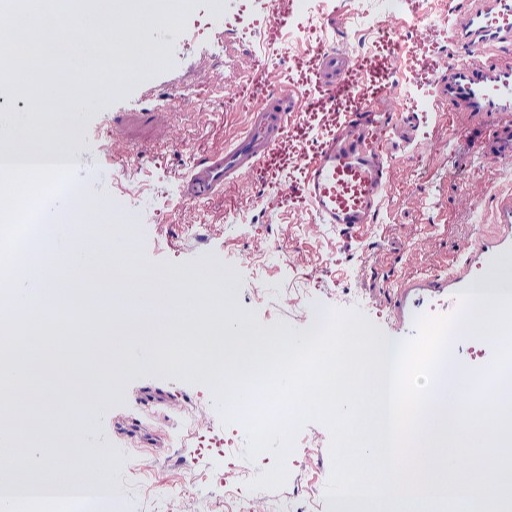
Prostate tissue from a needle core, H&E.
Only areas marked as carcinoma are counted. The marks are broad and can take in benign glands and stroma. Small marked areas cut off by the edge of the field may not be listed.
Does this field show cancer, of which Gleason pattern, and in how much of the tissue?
Benign prostatic tissue; no carcinoma.